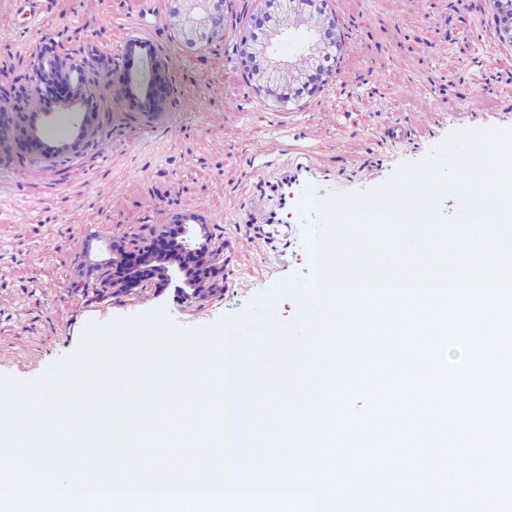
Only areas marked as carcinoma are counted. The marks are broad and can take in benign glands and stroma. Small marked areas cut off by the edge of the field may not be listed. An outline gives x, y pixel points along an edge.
Prostate tissue from a needle core, H&E.
No carcinoma. Benign prostate.